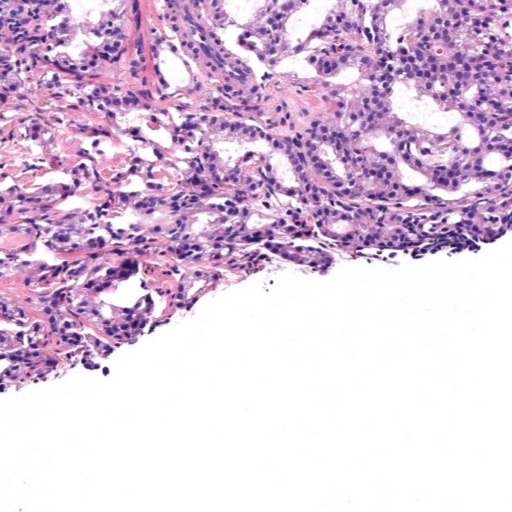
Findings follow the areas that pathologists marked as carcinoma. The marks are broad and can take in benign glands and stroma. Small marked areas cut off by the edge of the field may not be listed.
Prostate needle biopsy, H&E, 10×.
Adenocarcinoma of the prostate, Gleason pattern 4 in about 30% of the tissue.
Cribriform glands are present.